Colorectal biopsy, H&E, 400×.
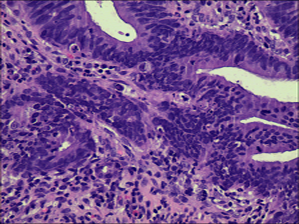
Diagnosis: colorectal adenocarcinoma.